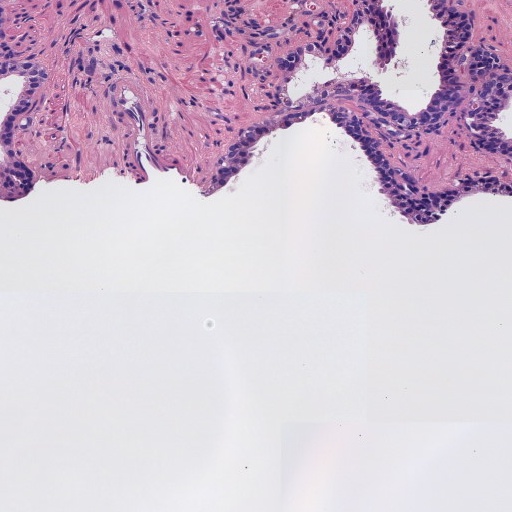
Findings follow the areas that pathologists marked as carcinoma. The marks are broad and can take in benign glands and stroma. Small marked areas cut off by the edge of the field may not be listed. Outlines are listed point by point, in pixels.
Prostate biopsy, hematoxylin and eosin, 10×.
Benign prostatic tissue; no carcinoma.